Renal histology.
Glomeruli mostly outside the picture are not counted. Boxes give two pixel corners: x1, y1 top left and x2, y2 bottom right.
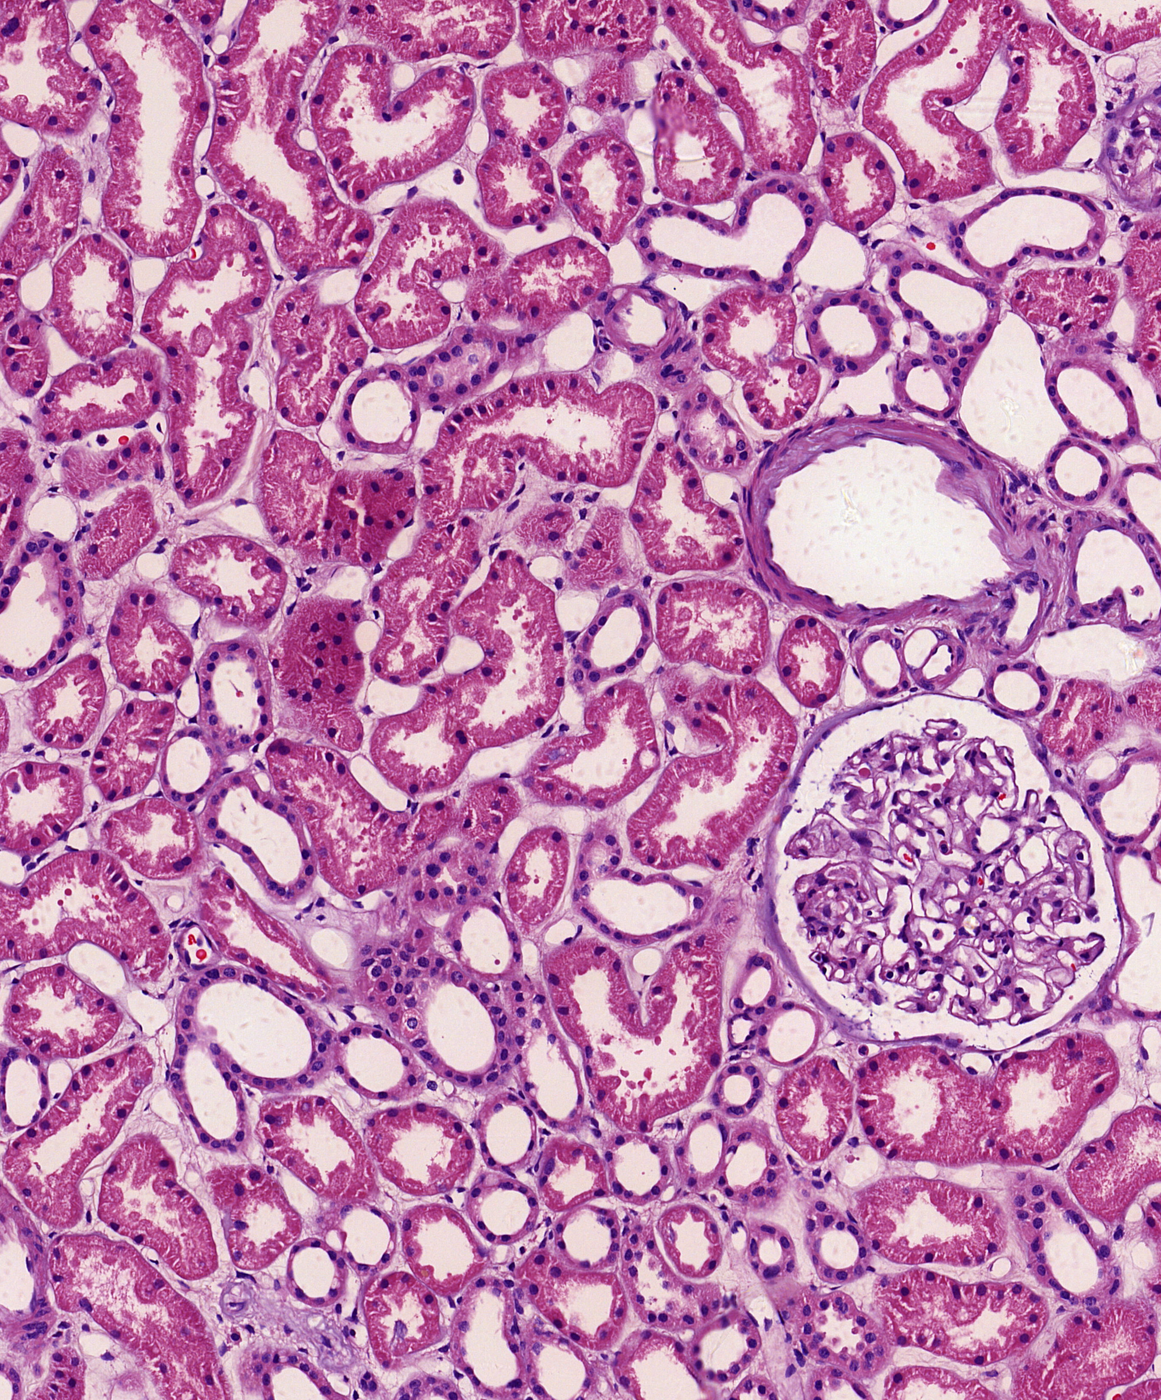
One non-sclerosed glomerulus.
Non-sclerosed:
- x1=751 y1=672 x2=1153 y2=1057